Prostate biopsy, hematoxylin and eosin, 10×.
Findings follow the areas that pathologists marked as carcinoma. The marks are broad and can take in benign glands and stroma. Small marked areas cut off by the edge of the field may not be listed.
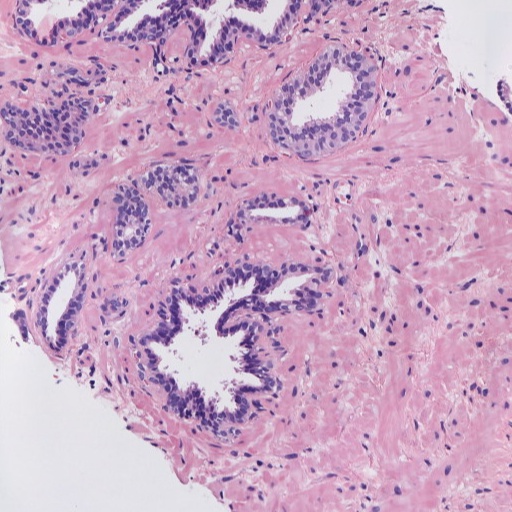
No carcinoma. Benign prostate.